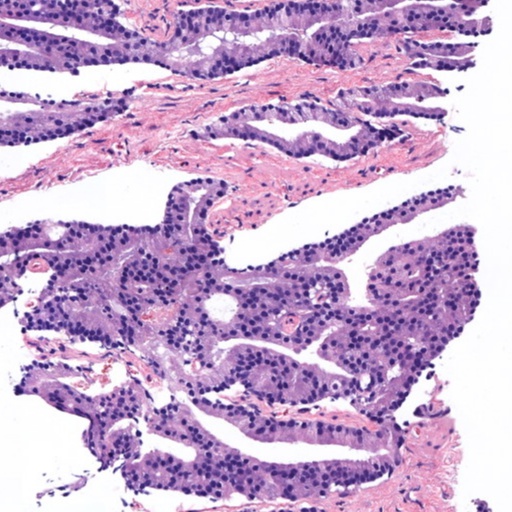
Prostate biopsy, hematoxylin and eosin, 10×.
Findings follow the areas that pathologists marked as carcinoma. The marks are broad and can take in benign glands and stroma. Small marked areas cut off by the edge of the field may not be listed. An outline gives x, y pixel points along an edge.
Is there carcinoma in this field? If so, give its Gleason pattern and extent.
Yes: prostatic adenocarcinoma, Gleason pattern 4.
Pattern 4 in about 45% of the tissue.
Pattern 4:
29,314 39,335 129,347 129,379 86,430 106,465 159,492 257,499 241,511 335,511 312,499 407,465 398,411 481,305 479,238 454,222 393,242 355,303 331,272 239,270 221,257 209,216 223,188 182,172 158,220 65,253